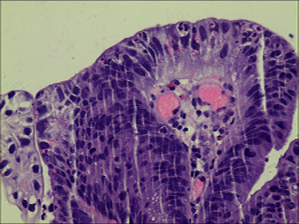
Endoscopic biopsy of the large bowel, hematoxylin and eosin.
The findings are those of high-grade dysplasia (intraepithelial neoplasia).